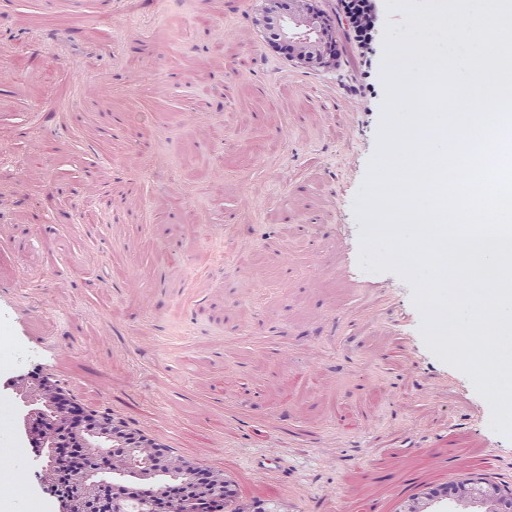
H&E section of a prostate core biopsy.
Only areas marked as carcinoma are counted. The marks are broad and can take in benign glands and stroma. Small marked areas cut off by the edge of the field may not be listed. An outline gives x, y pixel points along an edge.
Diagnosis: adenocarcinoma of the prostate
Gleason pattern 4: about 10% of the tissue
Gleason pattern 3: under 5% of the tissue
Pattern 4:
(18, 383) (38, 476) (63, 511) (309, 511) (291, 497) (250, 499) (228, 468) (164, 449) (146, 428) (75, 399) (42, 369)
(511, 477) (493, 469) (449, 474) (403, 493) (387, 511) (436, 511) (440, 504) (453, 504) (454, 511) (511, 511)
Pattern 3:
(255, 0) (255, 27) (272, 48) (320, 74) (341, 66) (335, 19) (312, 0)